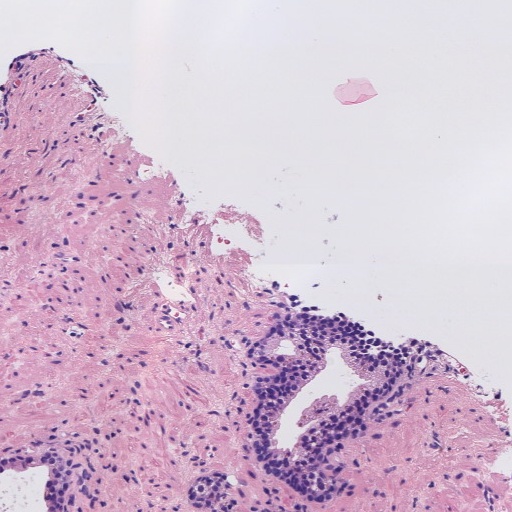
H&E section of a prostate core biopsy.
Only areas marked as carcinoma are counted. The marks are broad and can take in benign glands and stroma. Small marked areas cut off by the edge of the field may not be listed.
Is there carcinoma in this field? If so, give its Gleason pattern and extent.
Benign prostatic tissue; no carcinoma.